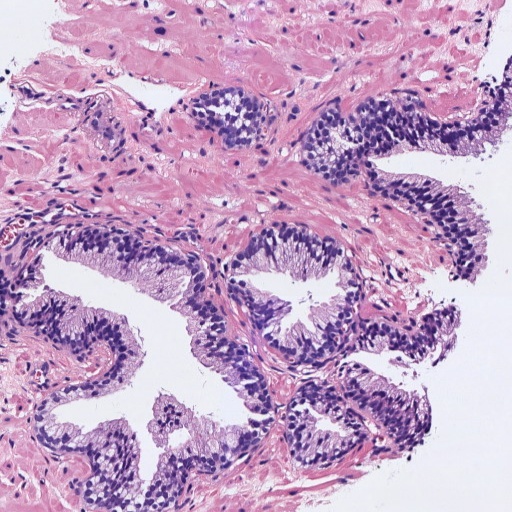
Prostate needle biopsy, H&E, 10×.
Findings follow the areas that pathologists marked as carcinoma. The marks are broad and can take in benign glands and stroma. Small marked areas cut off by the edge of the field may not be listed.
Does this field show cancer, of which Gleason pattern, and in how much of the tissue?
No carcinoma. Benign prostate.